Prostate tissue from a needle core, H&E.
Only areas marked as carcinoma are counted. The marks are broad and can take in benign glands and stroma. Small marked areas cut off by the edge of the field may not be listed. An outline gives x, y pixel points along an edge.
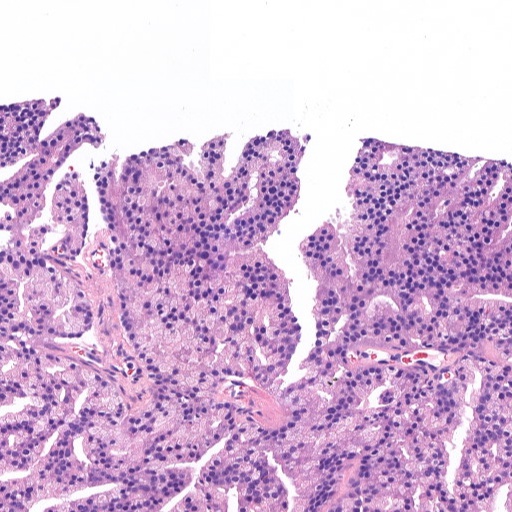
Adenocarcinoma, Gleason pattern 4 in about 90% of the tissue.
Pattern 4:
1,116 0,511 511,511 500,183 430,148 379,155 332,241 329,367 290,402 259,264 281,150 133,163 108,255 64,276 70,223 45,186 70,135